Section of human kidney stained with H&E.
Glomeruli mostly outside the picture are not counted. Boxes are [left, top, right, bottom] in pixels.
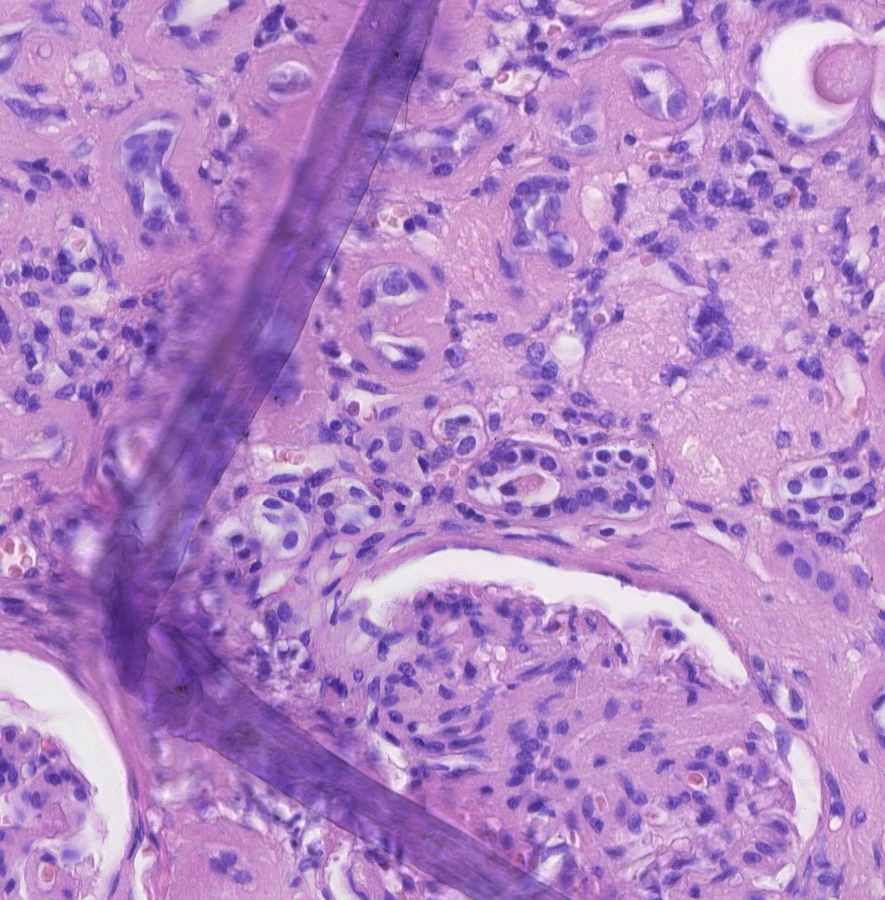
One non-sclerosed glomerulus.
Non-sclerosed:
- [296, 515, 837, 899] (cut by the edge)